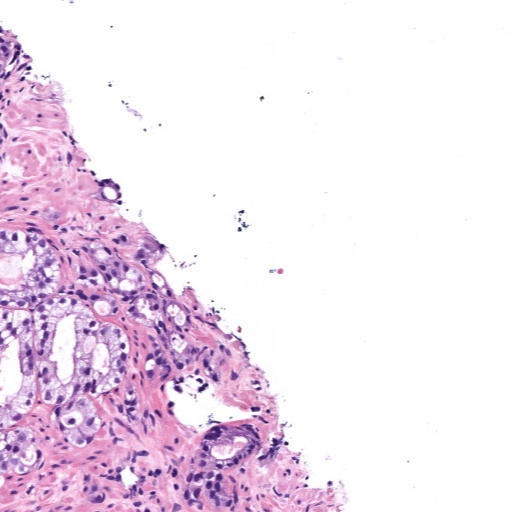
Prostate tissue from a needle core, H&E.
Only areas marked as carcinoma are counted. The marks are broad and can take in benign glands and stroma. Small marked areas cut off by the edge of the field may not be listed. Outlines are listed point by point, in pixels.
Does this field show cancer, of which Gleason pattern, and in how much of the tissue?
Yes: prostatic adenocarcinoma, Gleason patterns 3 and 4.
Pattern 3 in about 10% and pattern 4 in under 5% of the tissue.
Pattern 3:
0,224 0,263 6,260 24,262 24,268 15,274 0,274 0,364 7,355 13,355 17,371 14,391 5,391 0,384 0,429 23,422 39,404 52,415 54,426 64,442 84,448 102,424 92,398 79,394 64,405 49,407 41,402 36,392 31,317 37,305 61,292 58,289 64,289 61,258 44,231 18,222
Pattern 4:
36,430 18,426 0,430 0,497 11,485 33,476 42,461 45,437